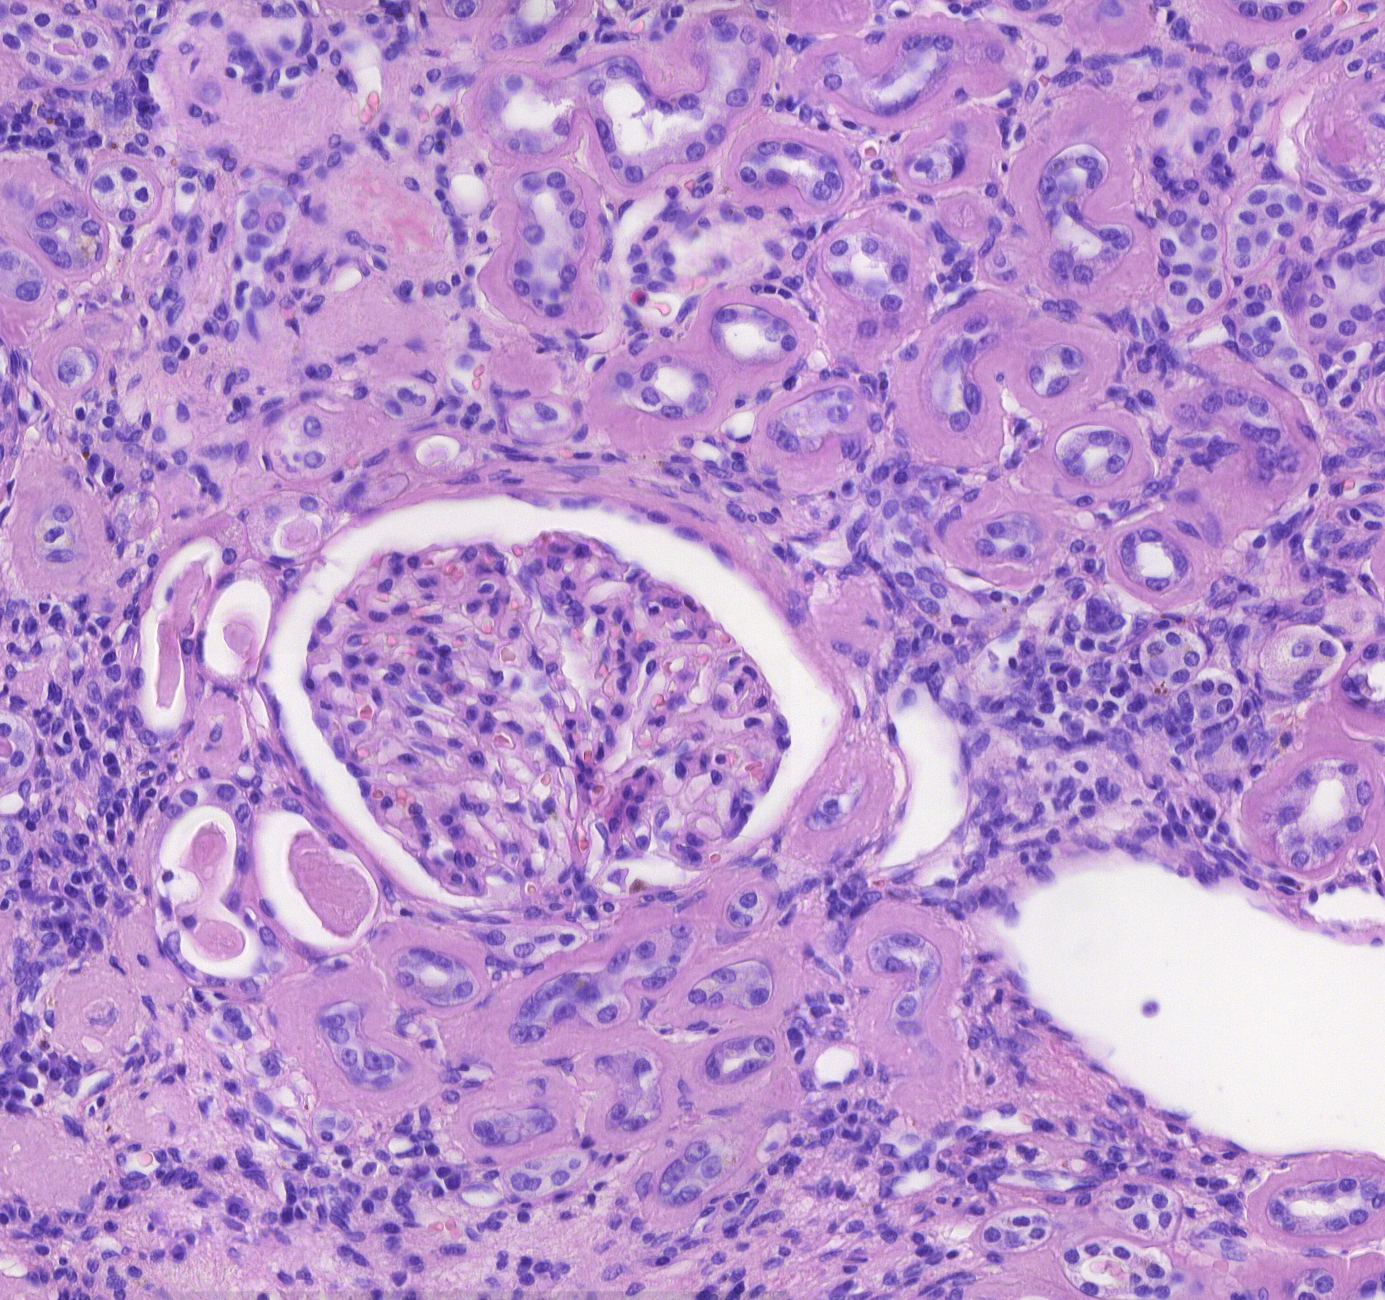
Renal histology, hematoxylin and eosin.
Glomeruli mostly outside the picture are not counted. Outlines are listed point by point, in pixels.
One normal glomerulus.
Normal:
- 369,506 278,599 259,690 292,782 397,898 594,935 779,839 847,711 756,574 681,515 581,485 478,482